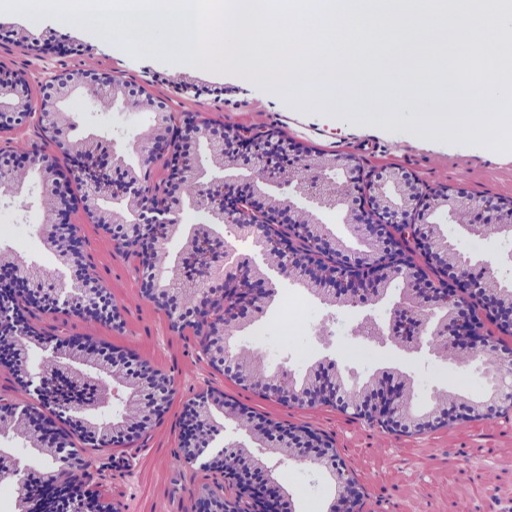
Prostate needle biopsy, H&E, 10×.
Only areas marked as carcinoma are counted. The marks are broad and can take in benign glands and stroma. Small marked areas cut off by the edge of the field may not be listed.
No carcinoma. Benign prostate.